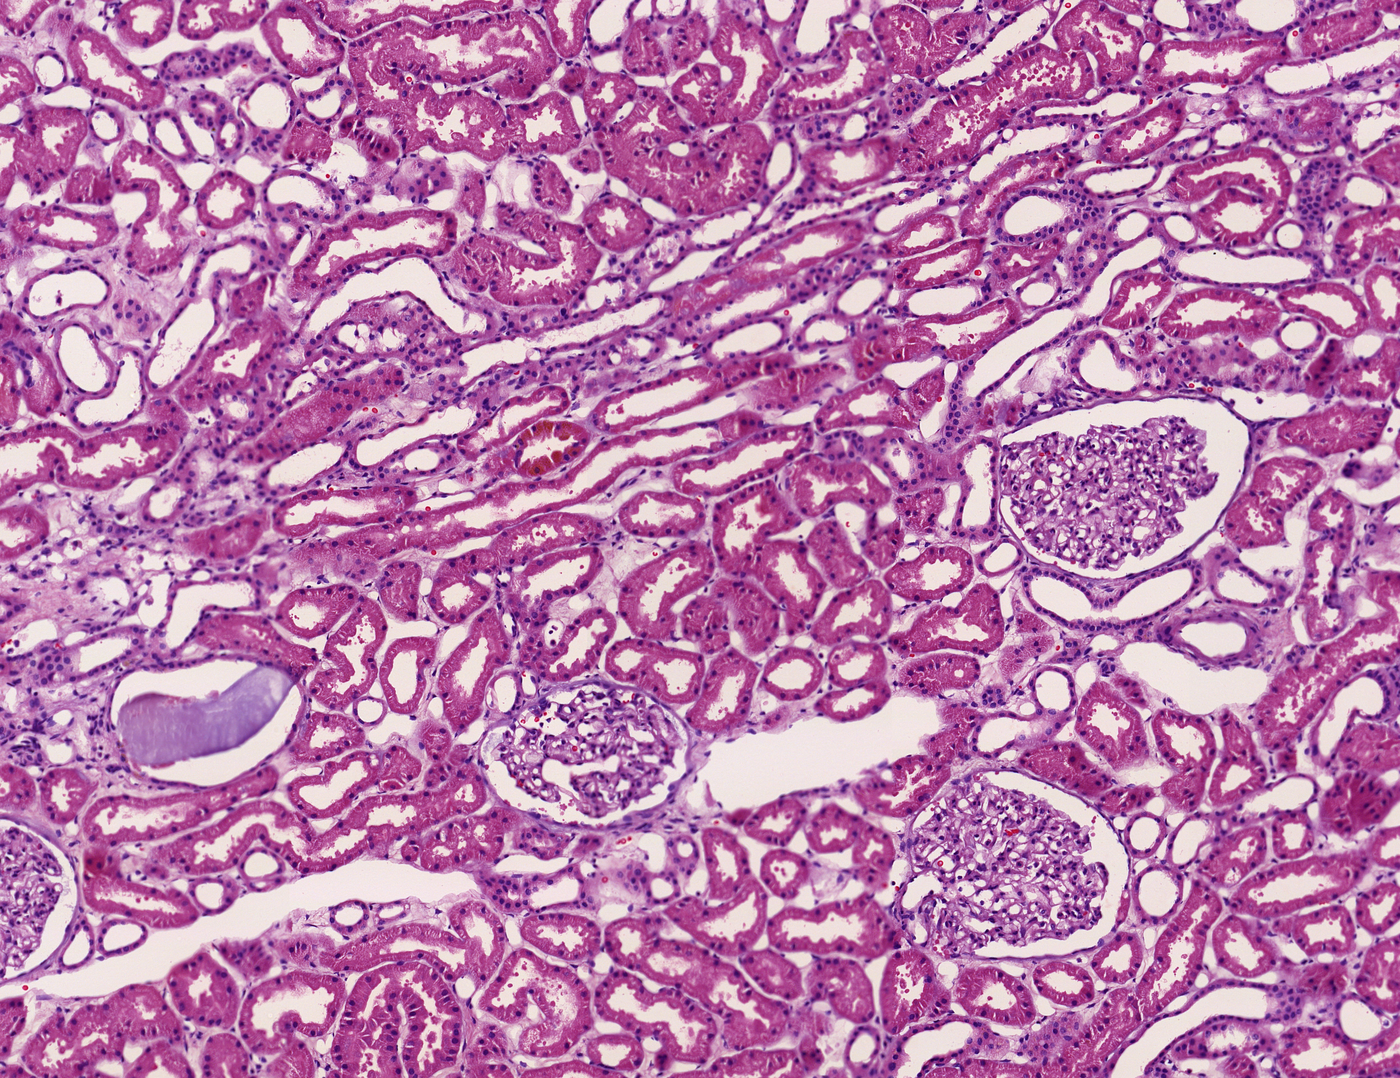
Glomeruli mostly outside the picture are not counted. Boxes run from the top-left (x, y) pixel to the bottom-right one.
Renal histology.
4 glomeruli, none sclerosed.
Normal:
- (0, 813) to (82, 993) (cut by the edge)
- (476, 681) to (694, 823)
- (898, 763) to (1133, 962)
- (988, 392) to (1251, 585)